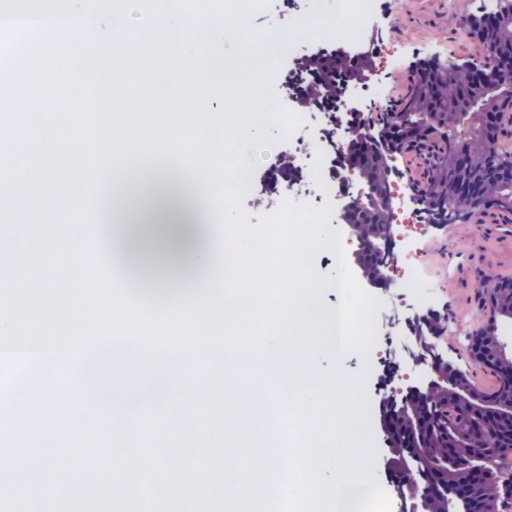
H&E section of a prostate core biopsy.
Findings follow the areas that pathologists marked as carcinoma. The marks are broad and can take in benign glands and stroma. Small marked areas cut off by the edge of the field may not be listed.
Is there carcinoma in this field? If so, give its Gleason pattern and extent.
Yes: adenocarcinoma of the prostate, Gleason pattern 4.
Pattern 4 in about 45% of the tissue.
No cribriform glands.